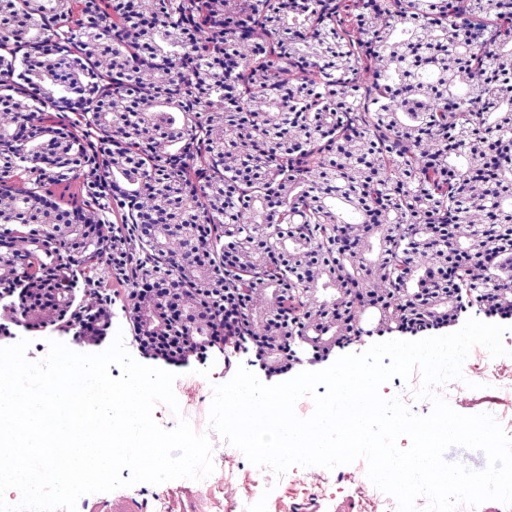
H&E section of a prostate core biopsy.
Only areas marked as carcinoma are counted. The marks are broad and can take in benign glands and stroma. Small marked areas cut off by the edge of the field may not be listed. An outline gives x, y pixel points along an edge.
Diagnosis: prostatic adenocarcinoma
Gleason pattern 4: nearly all of the tissue
Pattern 4:
0,0 0,304 86,289 155,362 218,355 224,379 507,295 511,0